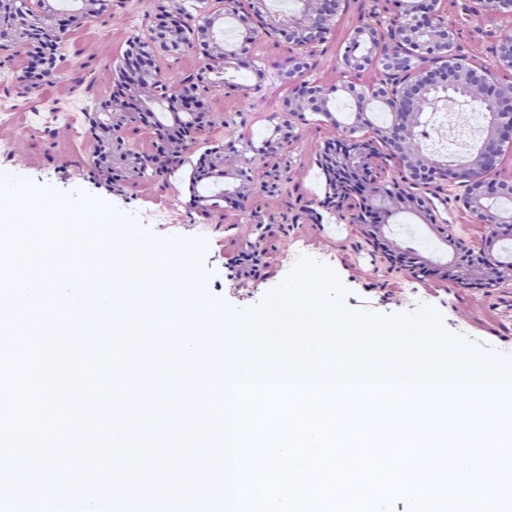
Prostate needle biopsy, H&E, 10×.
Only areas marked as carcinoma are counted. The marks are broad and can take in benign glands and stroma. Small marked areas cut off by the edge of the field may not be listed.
Diagnosis: prostatic adenocarcinoma
Gleason pattern 4: about 25% of the tissue
No cribriform glands.